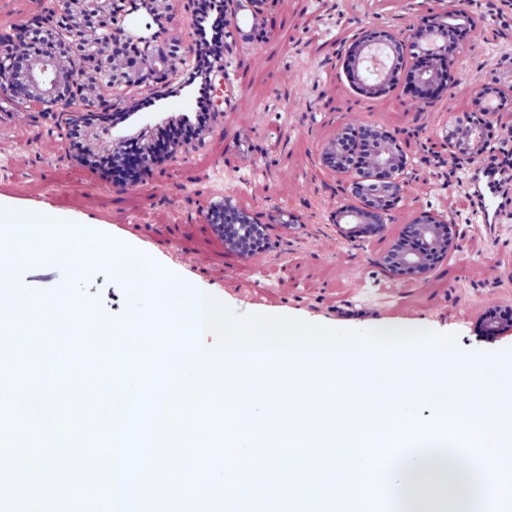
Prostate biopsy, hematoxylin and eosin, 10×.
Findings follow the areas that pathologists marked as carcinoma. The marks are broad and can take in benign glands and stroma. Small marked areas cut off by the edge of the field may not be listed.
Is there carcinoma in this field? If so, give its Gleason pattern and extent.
Yes: prostatic adenocarcinoma, Gleason patterns 3 and 4.
Pattern 3 in about 15% and pattern 4 in about 5% of the tissue.